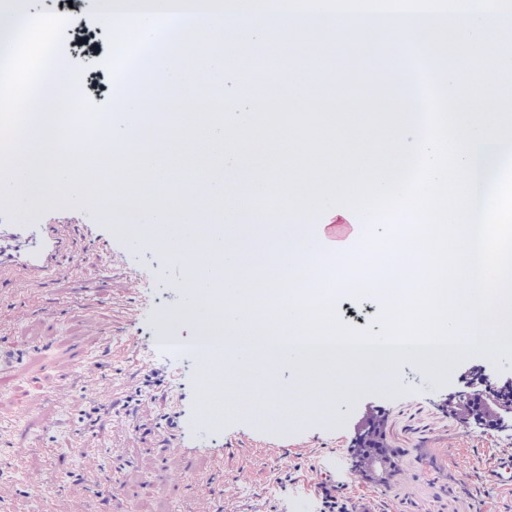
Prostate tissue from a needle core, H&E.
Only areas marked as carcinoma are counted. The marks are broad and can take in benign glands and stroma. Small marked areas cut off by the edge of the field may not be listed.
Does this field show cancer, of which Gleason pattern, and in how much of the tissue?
Yes: adenocarcinoma, Gleason pattern 3.
Pattern 3 in about 10% of the tissue.